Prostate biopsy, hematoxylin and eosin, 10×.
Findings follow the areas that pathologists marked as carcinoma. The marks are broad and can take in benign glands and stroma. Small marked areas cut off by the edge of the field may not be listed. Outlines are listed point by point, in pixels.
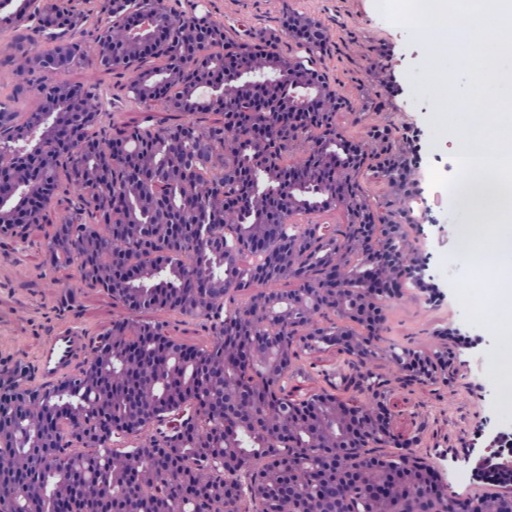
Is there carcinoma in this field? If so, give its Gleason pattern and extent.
Yes: prostatic adenocarcinoma, Gleason pattern 4.
Pattern 4 in about 90% of the tissue.
Cribriform pattern: absent.
Pattern 4:
0,0 0,244 115,309 51,379 0,353 0,511 511,511 511,463 465,501 435,463 477,419 463,329 421,316 417,179 340,97 310,8